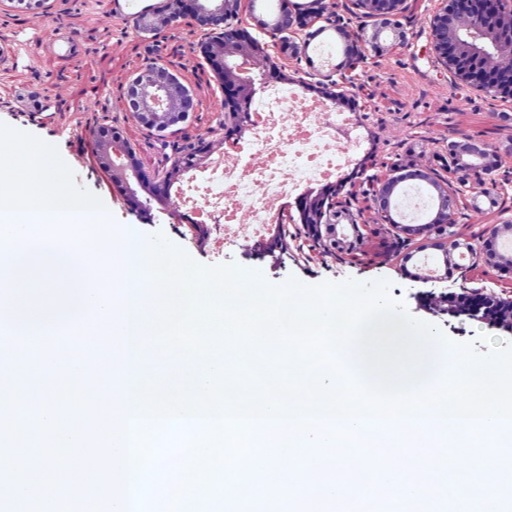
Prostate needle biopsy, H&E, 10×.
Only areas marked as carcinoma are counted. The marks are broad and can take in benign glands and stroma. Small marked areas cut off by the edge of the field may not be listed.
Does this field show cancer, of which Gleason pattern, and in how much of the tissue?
Yes: adenocarcinoma, Gleason pattern 3.
Pattern 3 in about 20% of the tissue.